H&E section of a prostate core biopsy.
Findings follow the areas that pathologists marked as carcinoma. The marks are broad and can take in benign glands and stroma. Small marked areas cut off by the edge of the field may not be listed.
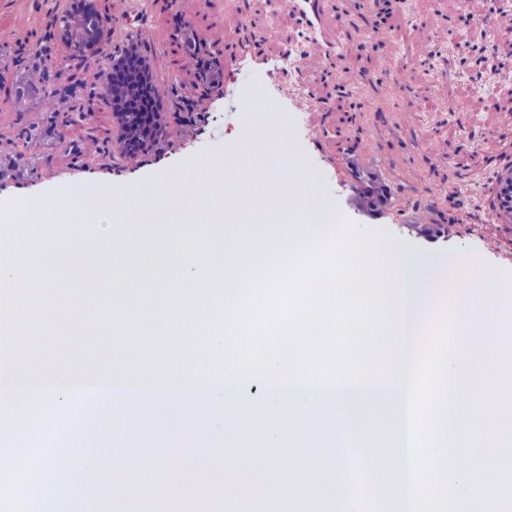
Diagnosis: prostatic adenocarcinoma
Gleason pattern 5: about 10% of the tissue